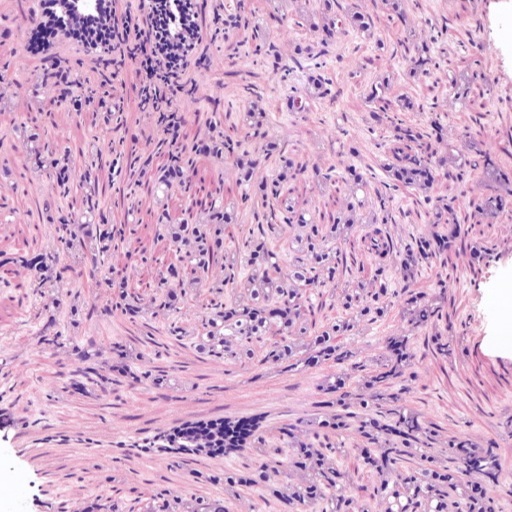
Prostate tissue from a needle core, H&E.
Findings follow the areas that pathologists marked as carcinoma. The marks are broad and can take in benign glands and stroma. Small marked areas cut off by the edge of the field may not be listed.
Adenocarcinoma of the prostate, Gleason pattern 5 in about 55% of the tissue.